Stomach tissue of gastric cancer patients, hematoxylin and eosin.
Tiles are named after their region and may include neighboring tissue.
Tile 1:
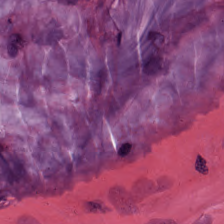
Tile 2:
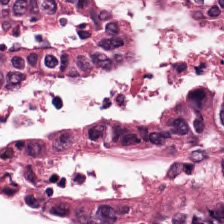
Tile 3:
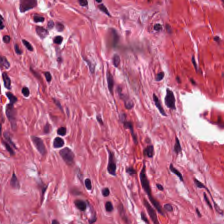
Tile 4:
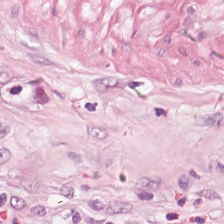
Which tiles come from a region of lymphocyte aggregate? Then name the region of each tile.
None of them.
Tile 1: normal mucosa.
Tile 2: tumor epithelium.
Tile 3: stroma.
Tile 4: stroma.